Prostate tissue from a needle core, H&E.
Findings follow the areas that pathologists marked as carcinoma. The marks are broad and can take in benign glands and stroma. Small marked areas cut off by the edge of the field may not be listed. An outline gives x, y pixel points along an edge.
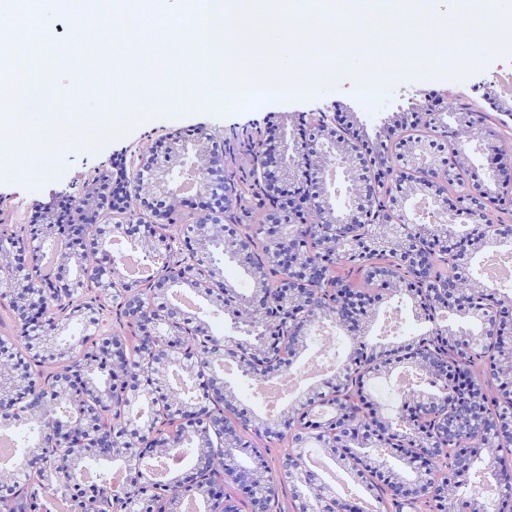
Adenocarcinoma of the prostate, Gleason pattern 3 in nearly all of the tissue.
Pattern 3:
511,71 402,85 377,122 334,97 154,124 45,196 0,190 0,511 511,511